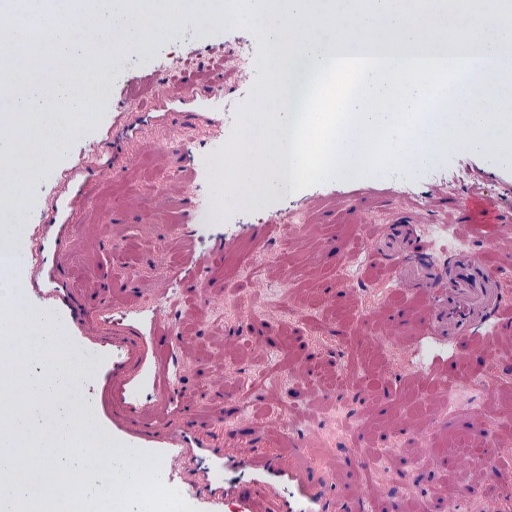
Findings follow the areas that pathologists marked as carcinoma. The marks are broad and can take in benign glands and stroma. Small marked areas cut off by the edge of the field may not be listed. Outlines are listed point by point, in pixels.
Prostate tissue from a needle core, H&E.
No carcinoma. Benign prostate.